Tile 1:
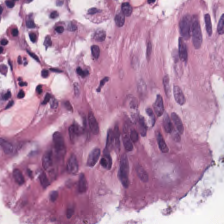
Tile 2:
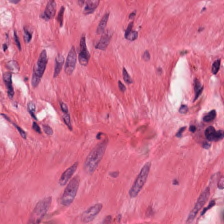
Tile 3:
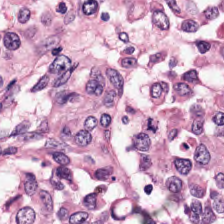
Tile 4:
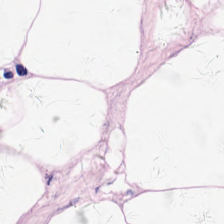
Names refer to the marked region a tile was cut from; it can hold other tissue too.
Stomach tissue of gastric cancer patients, hematoxylin and eosin.
Tile 1: normal mucosa.
Tile 2: muscle.
Tile 3: tumor epithelium.
Tile 4: adipose tissue.